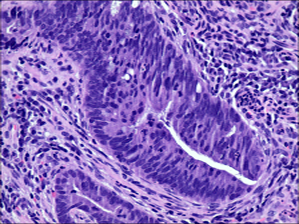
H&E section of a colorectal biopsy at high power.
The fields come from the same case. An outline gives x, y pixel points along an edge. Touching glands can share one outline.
Tumor epithelium in the picture above:
11,11 7,31 35,26 80,63 87,129 120,161 189,195 233,198 256,181 258,136 210,94 148,0 42,0
54,177 56,184 53,195 59,223 163,223 140,210 133,210 129,202 119,199 78,170 60,172
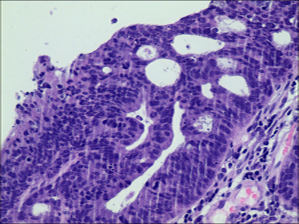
Tumor epithelium in the picture above:
298,0 211,0 122,28 67,70 40,56 0,145 0,223 175,221 298,59
298,133 283,161 281,180 275,191 280,205 286,209 298,205
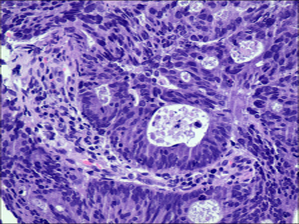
Tumor epithelium in the picture above:
0,0 0,44 77,32 82,112 117,158 193,169 236,138 260,159 246,184 153,195 101,178 82,193 0,76 0,197 18,223 298,223 298,0
Diagnosis: adenocarcinoma.